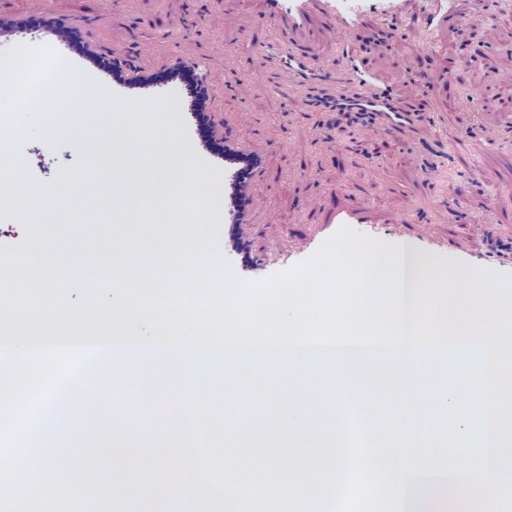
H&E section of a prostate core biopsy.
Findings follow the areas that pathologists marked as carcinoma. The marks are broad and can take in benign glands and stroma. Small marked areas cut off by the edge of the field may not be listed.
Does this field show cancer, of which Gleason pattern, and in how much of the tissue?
Benign prostatic tissue; no carcinoma.